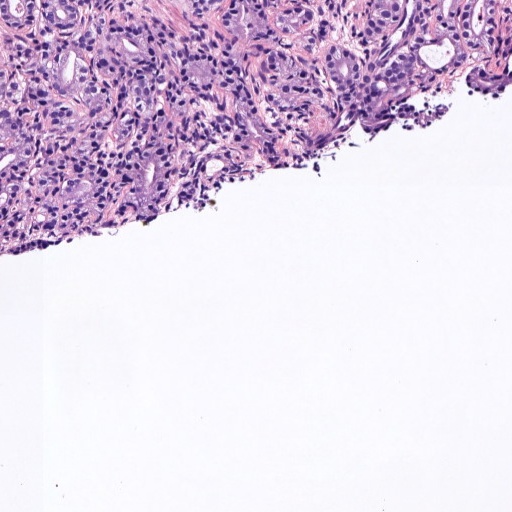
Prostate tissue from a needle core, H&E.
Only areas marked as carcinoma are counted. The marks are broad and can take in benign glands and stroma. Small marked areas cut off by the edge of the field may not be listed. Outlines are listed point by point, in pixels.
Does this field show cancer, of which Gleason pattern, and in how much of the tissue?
Yes: adenocarcinoma of the prostate, Gleason pattern 4.
Pattern 4 in about 90% of the tissue.
No cribriform glands.
Pattern 4:
(0, 247) (20, 209) (38, 238) (429, 106) (429, 0) (0, 0)
(437, 0) (437, 26) (447, 40) (476, 57) (501, 53) (500, 45) (511, 35) (511, 0)